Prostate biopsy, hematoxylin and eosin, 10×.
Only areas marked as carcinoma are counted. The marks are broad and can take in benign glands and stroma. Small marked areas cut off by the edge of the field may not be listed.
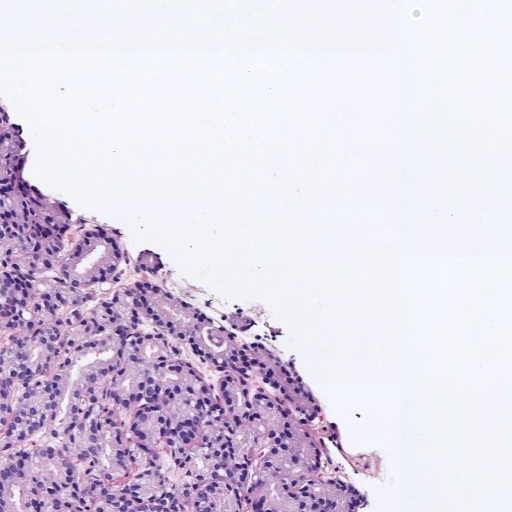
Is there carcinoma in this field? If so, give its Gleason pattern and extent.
Yes: adenocarcinoma, Gleason pattern 4.
Pattern 4 in nearly all of the tissue.